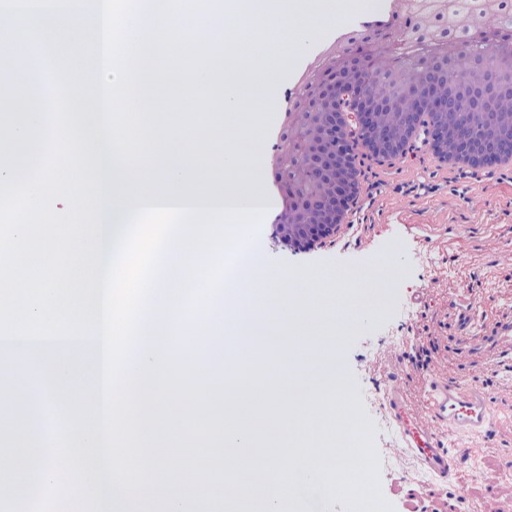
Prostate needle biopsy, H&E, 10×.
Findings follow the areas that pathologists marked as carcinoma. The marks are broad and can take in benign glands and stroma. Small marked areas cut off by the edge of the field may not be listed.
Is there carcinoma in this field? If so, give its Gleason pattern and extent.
No carcinoma. Benign prostate.